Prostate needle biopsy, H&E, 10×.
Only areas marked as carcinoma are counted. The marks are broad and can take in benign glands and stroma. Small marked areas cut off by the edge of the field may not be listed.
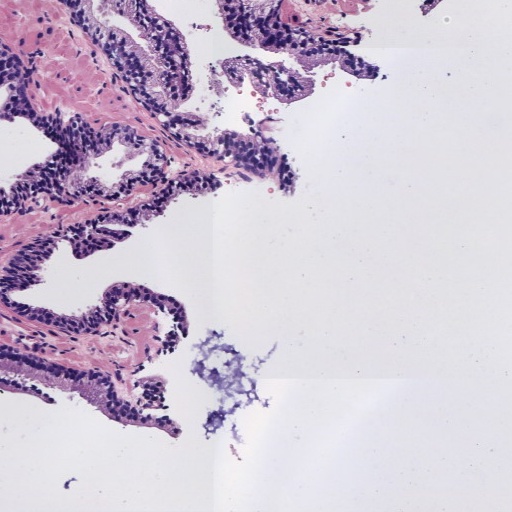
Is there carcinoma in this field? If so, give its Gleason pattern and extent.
Benign prostatic tissue; no carcinoma.